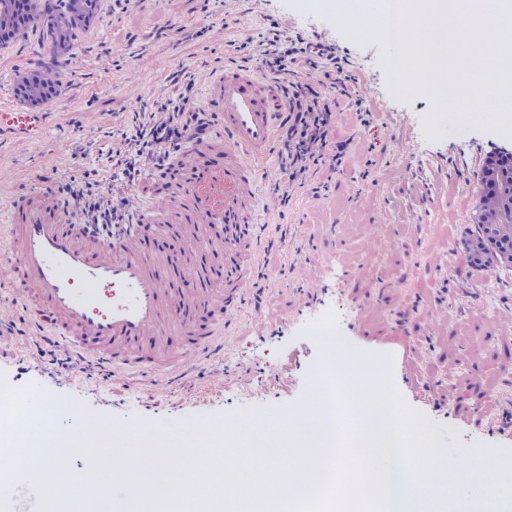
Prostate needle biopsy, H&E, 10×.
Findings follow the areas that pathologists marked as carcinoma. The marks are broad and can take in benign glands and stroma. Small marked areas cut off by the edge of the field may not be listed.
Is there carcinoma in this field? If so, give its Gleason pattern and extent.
Yes: adenocarcinoma of the prostate, Gleason patterns 5 and 4.
Pattern 5 in about 20% and pattern 4 in about 5% of the tissue.